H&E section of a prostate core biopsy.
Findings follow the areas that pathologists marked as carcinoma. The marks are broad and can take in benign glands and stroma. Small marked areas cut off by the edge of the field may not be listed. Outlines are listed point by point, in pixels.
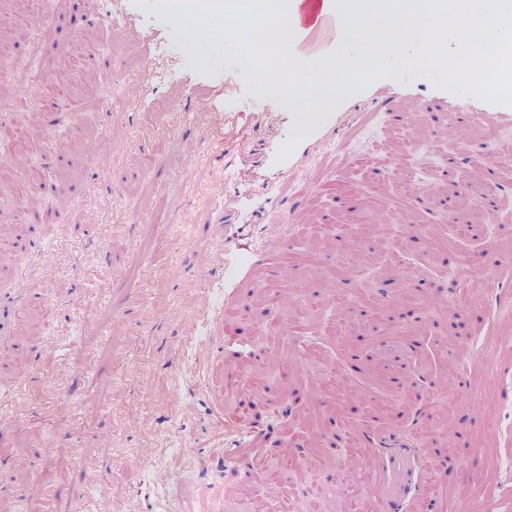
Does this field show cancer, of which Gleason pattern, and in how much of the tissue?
Benign prostatic tissue; no carcinoma.